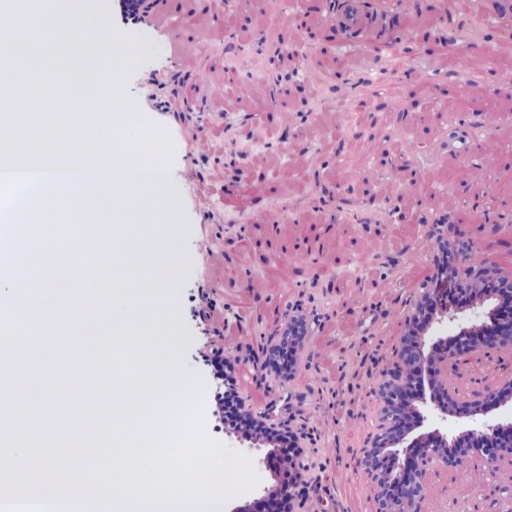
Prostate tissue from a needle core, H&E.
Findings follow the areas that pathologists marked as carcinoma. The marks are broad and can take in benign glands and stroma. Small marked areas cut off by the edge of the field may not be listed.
Benign prostatic tissue; no carcinoma.